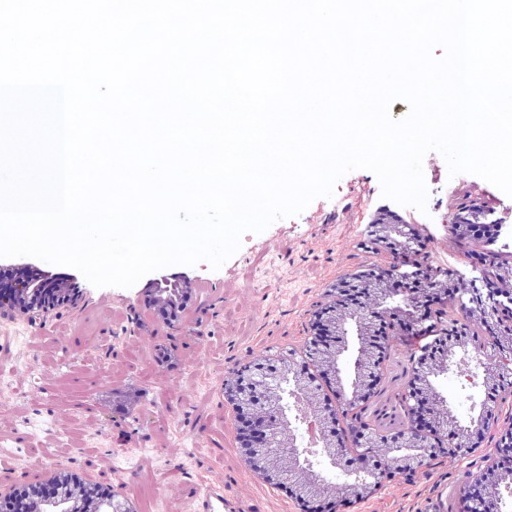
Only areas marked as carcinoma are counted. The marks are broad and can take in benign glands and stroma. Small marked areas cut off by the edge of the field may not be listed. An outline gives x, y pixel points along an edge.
Prostate tissue from a needle core, H&E.
Adenocarcinoma, Gleason pattern 3 in about 75% of the tissue.
Pattern 3:
511,202 428,174 428,224 376,195 254,349 224,343 180,269 149,276 87,377 153,511 504,511